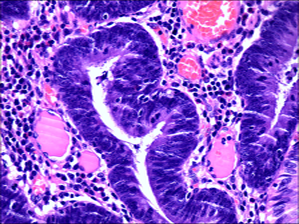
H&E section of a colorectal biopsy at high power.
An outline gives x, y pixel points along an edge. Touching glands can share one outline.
Diagnosis: high-grade dysplasia (intraepithelial neoplasia).
Glands:
0,0 0,20 10,21 28,18 28,7 26,0
0,164 0,223 36,223 29,217 29,204 17,181 8,179
47,218 47,223 123,223 104,208 81,201 62,202
68,38 68,44 51,58 64,80 57,96 81,137 102,155 122,206 144,223 168,223 140,191 130,149 107,130 92,105 86,69 115,56 118,60 111,66 114,78 109,80 105,72 97,78 112,118 134,137 150,132 159,121 165,123 146,149 151,188 163,212 175,223 236,223 232,199 224,191 208,188 187,201 184,197 187,186 180,168 196,146 199,119 186,93 159,83 162,69 148,33 138,24 120,23 82,38
75,16 92,21 135,12 154,0 66,0
298,0 286,0 272,12 235,71 245,102 235,143 243,181 268,195 265,223 298,223 298,142 289,143 298,122 298,80 277,122 270,125 279,91 278,72 298,38